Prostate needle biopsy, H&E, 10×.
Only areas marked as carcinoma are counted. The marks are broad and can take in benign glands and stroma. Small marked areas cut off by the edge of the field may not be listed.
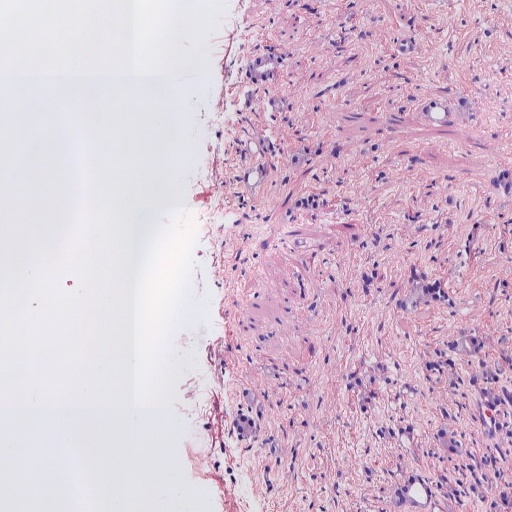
Adenocarcinoma, Gleason pattern 5 in about 85% of the tissue.